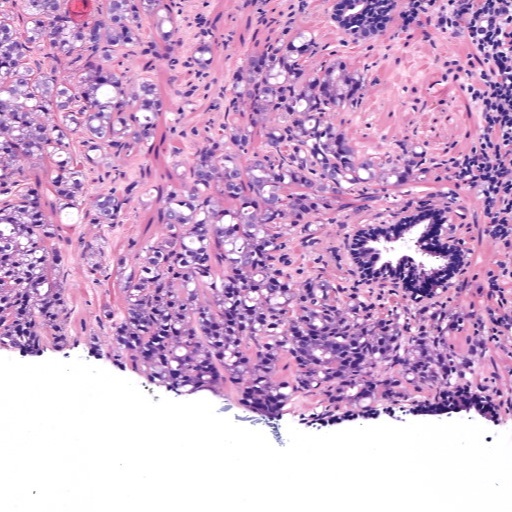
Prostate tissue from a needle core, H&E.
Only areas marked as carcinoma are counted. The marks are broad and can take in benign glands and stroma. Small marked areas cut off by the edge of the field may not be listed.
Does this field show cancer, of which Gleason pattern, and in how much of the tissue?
Yes: adenocarcinoma of the prostate, Gleason pattern 4.
Pattern 4 in about 65% of the tissue.
No cribriform glands.